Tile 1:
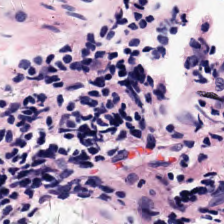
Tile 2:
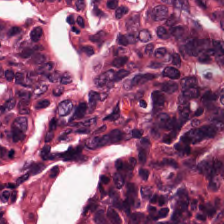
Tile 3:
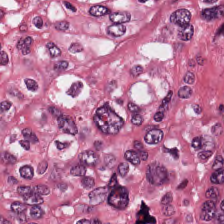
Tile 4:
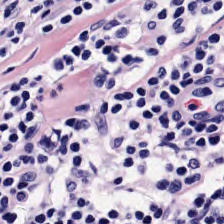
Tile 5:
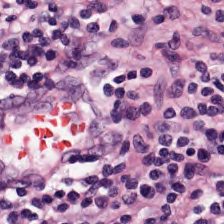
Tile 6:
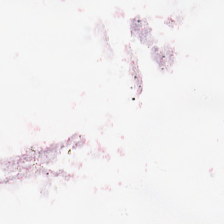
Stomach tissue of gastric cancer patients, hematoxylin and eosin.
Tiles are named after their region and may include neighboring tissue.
Tile 1: lymphocyte aggregate.
Tile 2: tumor epithelium.
Tile 3: tumor epithelium.
Tile 4: lymphocyte aggregate.
Tile 5: lymphocyte aggregate.
Tile 6: mucus.